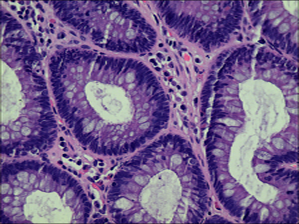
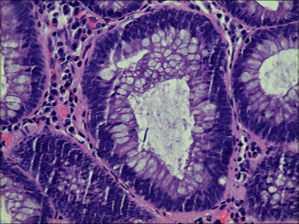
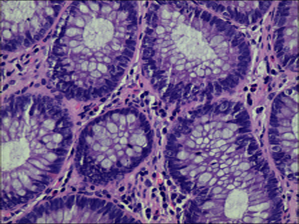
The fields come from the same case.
Colorectal biopsy, H&E, 400×.
The findings are those of low-grade intraepithelial neoplasia.